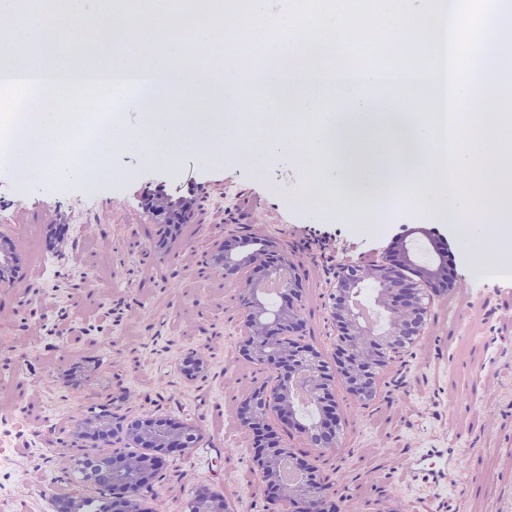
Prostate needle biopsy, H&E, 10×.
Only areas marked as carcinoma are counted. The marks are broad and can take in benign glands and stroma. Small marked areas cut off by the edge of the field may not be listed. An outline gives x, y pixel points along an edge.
Diagnosis: adenocarcinoma
Gleason pattern 3: about 40% of the tissue
Pattern 3:
(439, 234) (421, 230) (341, 259) (316, 261) (303, 253) (304, 260) (289, 255) (290, 240) (279, 225) (229, 240) (212, 257) (210, 276) (227, 288) (245, 287) (237, 303) (245, 317) (239, 328) (156, 358) (85, 358) (62, 366) (62, 383) (79, 403) (66, 436) (89, 446) (52, 463) (47, 484) (33, 491) (41, 511) (158, 511) (149, 493) (170, 478) (175, 463) (199, 455) (218, 432) (210, 423) (174, 413) (147, 415) (140, 407) (167, 392) (203, 394) (216, 360) (228, 354) (258, 374) (243, 402) (243, 419) (256, 445) (250, 472) (260, 511) (338, 511) (332, 454) (338, 445) (338, 416) (357, 419) (370, 409) (372, 397) (404, 367) (425, 313) (446, 305) (452, 290) (460, 288)